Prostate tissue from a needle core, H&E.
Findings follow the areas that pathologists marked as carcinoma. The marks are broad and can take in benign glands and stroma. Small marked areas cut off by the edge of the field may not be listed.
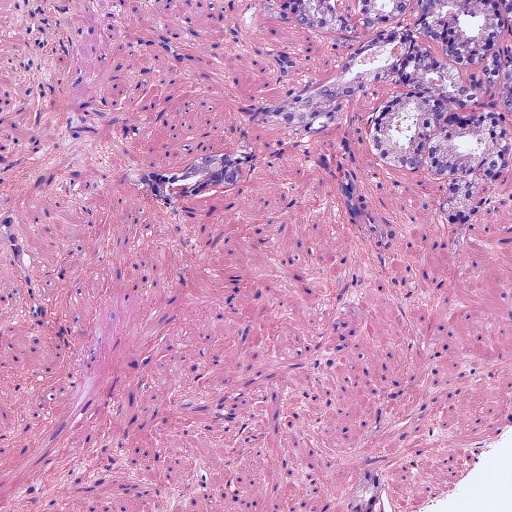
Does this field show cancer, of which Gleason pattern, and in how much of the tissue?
Yes: adenocarcinoma, Gleason pattern 3.
Pattern 3 in about 15% of the tissue.